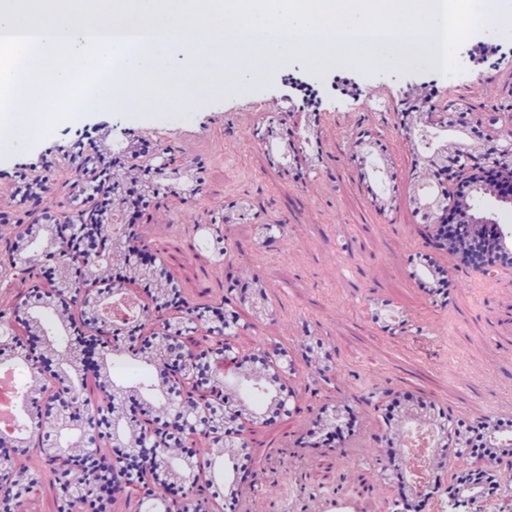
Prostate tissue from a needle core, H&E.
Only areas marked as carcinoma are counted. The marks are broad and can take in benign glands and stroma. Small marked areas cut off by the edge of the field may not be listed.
Adenocarcinoma, Gleason pattern 4 in about 65% of the tissue.
No cribriform glands.